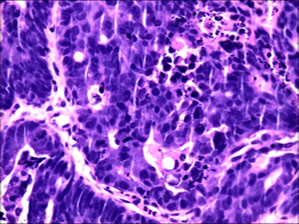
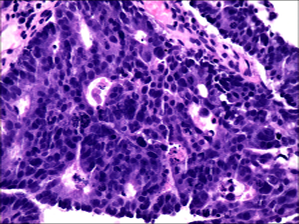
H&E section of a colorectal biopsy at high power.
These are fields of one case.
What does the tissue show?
Adenocarcinoma.